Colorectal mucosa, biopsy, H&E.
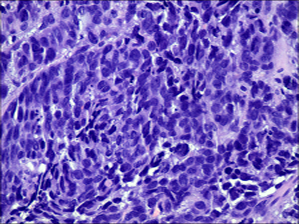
This is colorectal adenocarcinoma.